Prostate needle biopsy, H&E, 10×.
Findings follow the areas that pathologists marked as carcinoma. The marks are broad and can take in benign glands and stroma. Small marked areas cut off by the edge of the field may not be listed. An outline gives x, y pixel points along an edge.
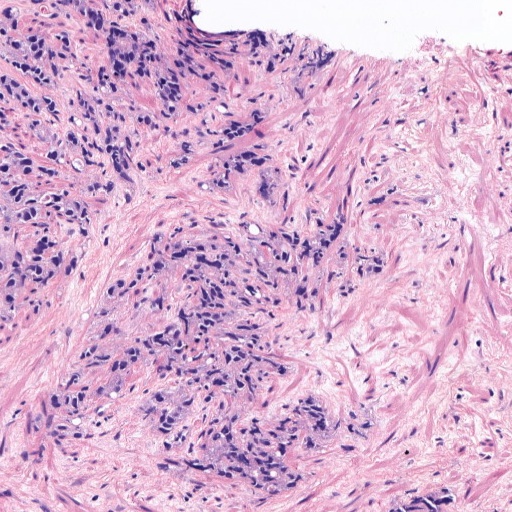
Diagnosis: prostatic adenocarcinoma
Gleason pattern 5: about 40% of the tissue
Pattern 5:
(0, 97) (0, 353) (62, 282) (79, 235) (76, 180) (65, 153)
(0, 0) (0, 62) (70, 120) (119, 188) (141, 182) (138, 138) (116, 108) (136, 77) (154, 86) (168, 125) (188, 109) (193, 86) (226, 91) (232, 83) (212, 61) (165, 48) (147, 29) (163, 0)
(366, 171) (355, 173) (329, 205) (297, 213) (285, 246) (268, 241) (253, 258) (253, 228) (239, 210) (197, 204) (156, 217) (122, 253) (104, 296) (65, 347) (58, 373) (24, 412) (20, 441) (47, 450) (73, 420) (95, 417) (130, 397) (148, 409) (145, 433) (154, 446) (144, 469) (175, 478) (224, 479) (241, 487) (253, 505) (268, 509) (291, 502) (308, 485) (289, 454) (306, 464) (339, 451) (368, 457) (379, 439) (379, 418) (367, 403) (334, 425) (329, 408) (311, 397) (241, 431) (292, 397) (306, 377) (300, 366) (273, 358) (276, 339) (269, 330) (287, 314) (296, 322) (324, 307) (325, 283) (334, 316) (345, 317) (365, 294) (388, 286) (400, 272) (357, 243)